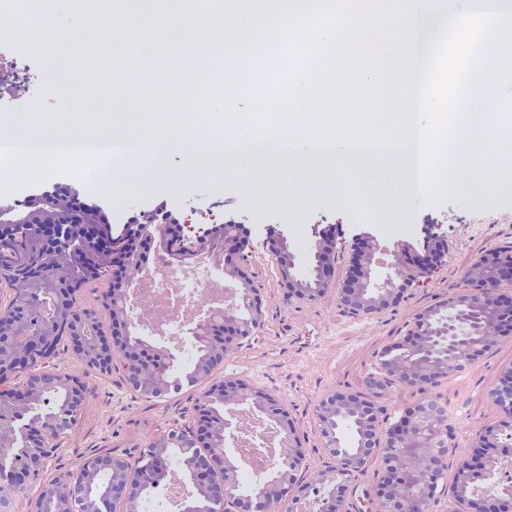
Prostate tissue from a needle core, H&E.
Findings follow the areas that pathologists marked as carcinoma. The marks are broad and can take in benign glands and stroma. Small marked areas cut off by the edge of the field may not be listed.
Prostatic adenocarcinoma, Gleason pattern 3 in nearly all of the tissue.